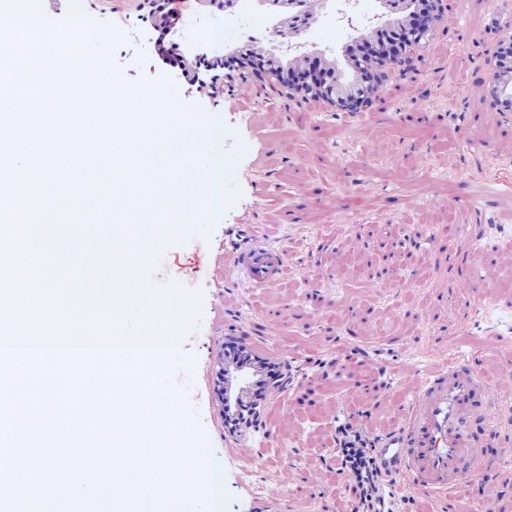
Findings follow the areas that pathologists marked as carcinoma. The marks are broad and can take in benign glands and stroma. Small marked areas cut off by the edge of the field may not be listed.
H&E section of a prostate core biopsy.
No carcinoma. Benign prostate.